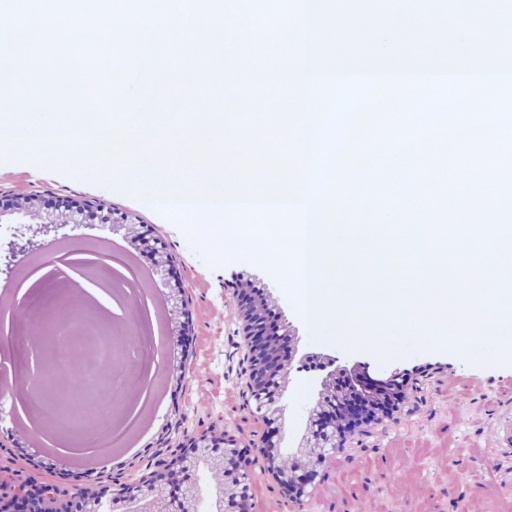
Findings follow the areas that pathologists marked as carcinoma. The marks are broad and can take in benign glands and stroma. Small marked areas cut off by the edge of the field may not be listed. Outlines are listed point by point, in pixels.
H&E section of a prostate core biopsy.
No carcinoma. Benign prostate.